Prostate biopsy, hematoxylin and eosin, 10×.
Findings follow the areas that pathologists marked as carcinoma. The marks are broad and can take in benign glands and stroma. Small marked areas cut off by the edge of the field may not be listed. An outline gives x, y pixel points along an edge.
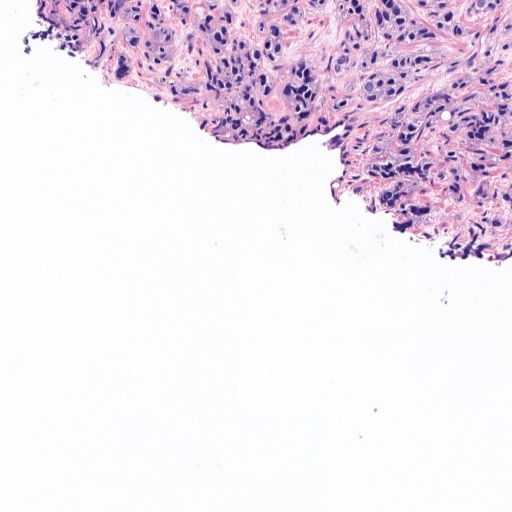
Adenocarcinoma, Gleason pattern 5 in about 85% of the tissue.
Pattern 5:
47,0 246,139 359,112 368,178 417,227 511,239 511,0